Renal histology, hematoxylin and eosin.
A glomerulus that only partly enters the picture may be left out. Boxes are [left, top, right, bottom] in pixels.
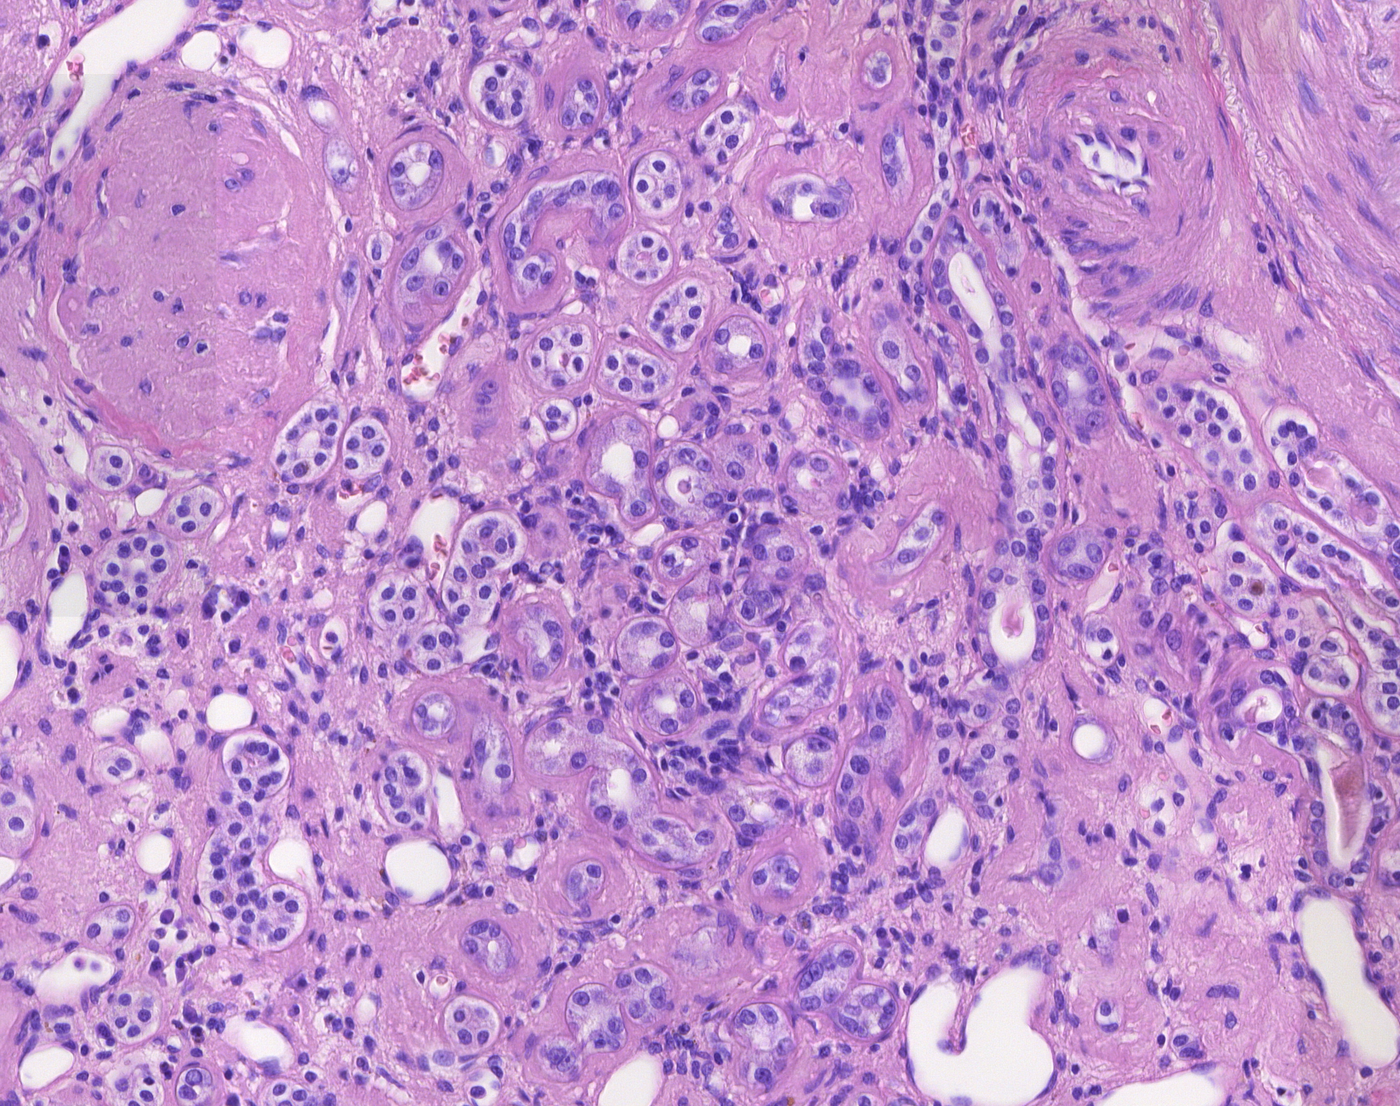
One sclerosed glomerulus.
Sclerosed:
- [29, 60, 353, 459]